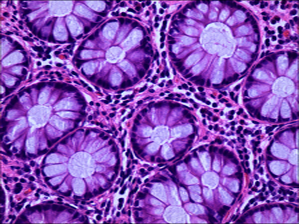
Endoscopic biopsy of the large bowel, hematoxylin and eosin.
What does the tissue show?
Benign colorectal glands without dysplasia.